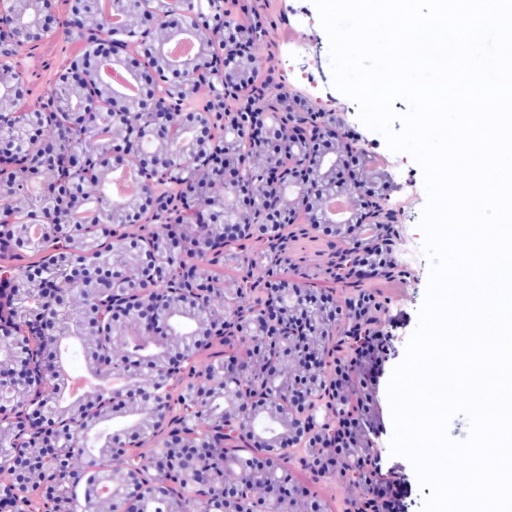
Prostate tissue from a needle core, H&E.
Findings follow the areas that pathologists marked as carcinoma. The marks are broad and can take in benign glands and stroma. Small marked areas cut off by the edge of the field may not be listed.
Adenocarcinoma, Gleason pattern 4 in nearly all of the tissue.
No cribriform glands.